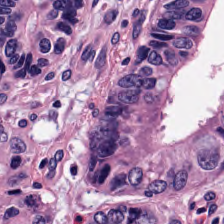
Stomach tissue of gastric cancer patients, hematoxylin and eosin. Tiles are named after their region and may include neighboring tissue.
Region of tumor epithelium.